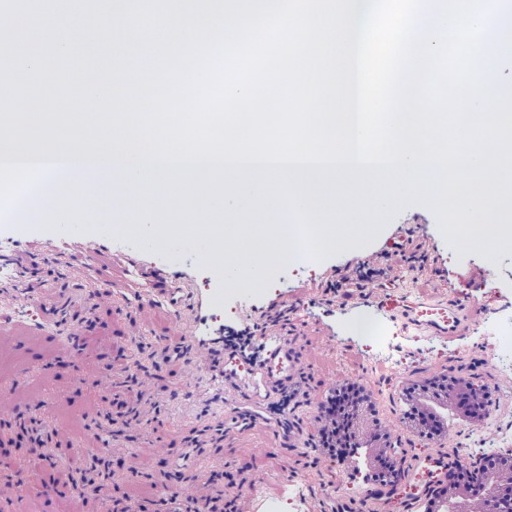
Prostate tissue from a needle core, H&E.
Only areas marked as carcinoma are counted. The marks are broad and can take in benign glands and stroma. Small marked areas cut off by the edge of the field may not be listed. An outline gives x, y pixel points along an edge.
Benign prostatic tissue; no carcinoma.